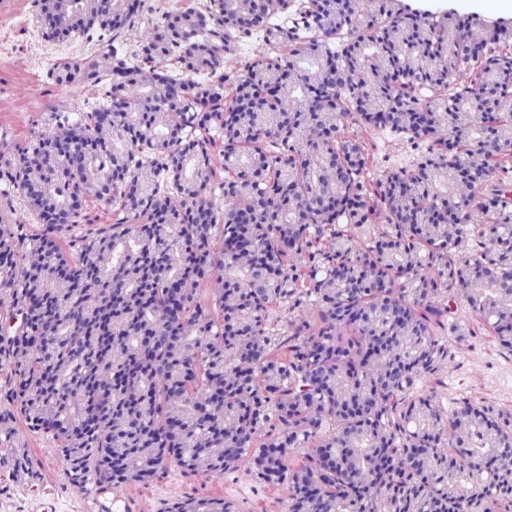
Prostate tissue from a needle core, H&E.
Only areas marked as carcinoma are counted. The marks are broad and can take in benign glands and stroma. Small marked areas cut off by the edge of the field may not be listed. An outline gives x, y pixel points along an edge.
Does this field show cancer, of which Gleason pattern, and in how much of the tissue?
Yes: adenocarcinoma of the prostate, Gleason pattern 4.
Pattern 4 in nearly all of the tissue.
Pattern 4:
(0, 0) (0, 511) (314, 511) (511, 408) (511, 14)
(511, 467) (473, 479) (426, 511) (511, 511)